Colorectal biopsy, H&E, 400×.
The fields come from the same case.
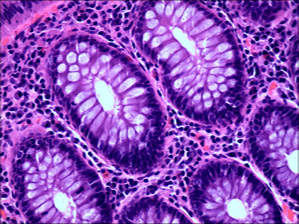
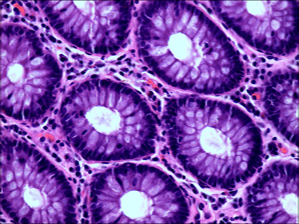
Findings: bland colorectal crypts without dysplasia.